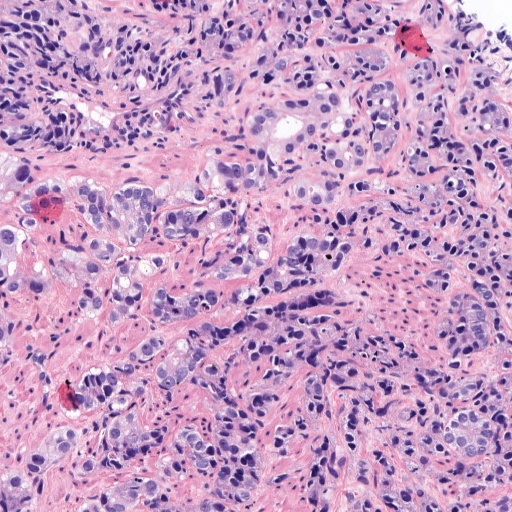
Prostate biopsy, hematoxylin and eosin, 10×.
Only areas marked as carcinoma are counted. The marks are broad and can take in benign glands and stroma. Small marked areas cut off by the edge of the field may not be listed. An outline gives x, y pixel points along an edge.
Diagnosis: adenocarcinoma of the prostate
Gleason pattern 5: about 45% of the tissue
Pattern 5:
0,160 69,159 74,131 47,97 66,89 110,111 141,103 184,37 227,0 0,0
511,140 433,188 359,179 188,328 193,419 71,511 511,511